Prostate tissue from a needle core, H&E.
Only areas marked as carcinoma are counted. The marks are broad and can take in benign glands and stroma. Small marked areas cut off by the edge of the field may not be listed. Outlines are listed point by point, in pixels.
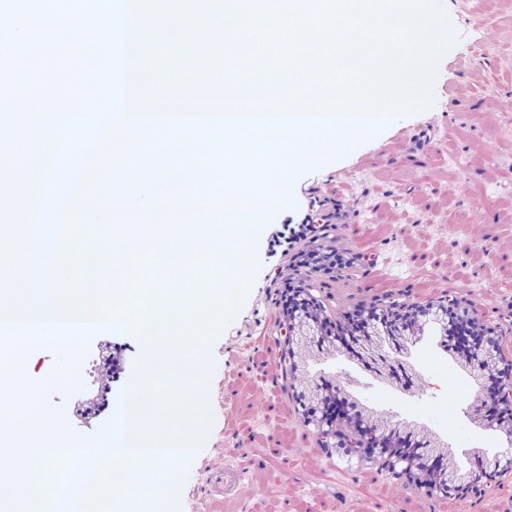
No carcinoma. Benign prostate.